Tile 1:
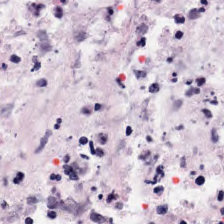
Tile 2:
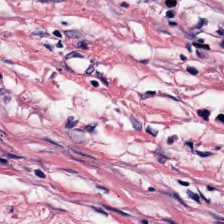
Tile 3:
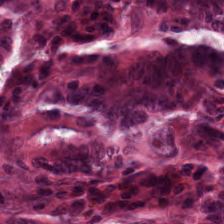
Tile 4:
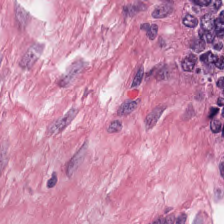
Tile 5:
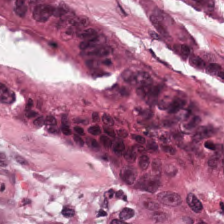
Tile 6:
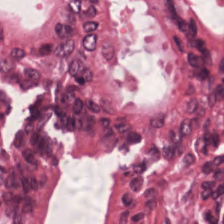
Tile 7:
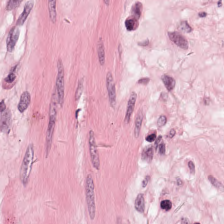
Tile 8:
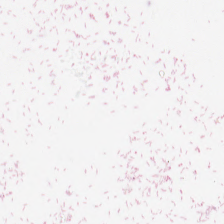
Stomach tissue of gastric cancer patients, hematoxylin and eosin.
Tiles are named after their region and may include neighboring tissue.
Tile 1: debris.
Tile 2: stroma.
Tile 3: tumor epithelium.
Tile 4: stroma.
Tile 5: tumor epithelium.
Tile 6: tumor epithelium.
Tile 7: muscle.
Tile 8: mucus.